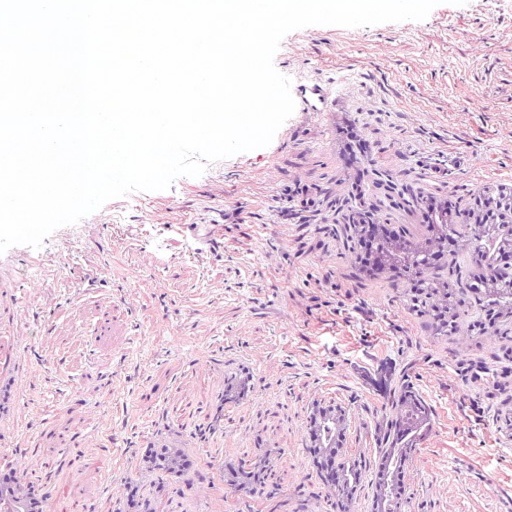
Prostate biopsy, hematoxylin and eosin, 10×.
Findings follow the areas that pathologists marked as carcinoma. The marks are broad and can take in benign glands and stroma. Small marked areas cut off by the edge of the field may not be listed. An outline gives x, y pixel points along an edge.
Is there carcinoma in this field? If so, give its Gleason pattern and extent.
Yes: adenocarcinoma, Gleason pattern 4.
Pattern 4 in about 60% of the tissue.
Pattern 4:
(0, 447) (0, 511) (53, 511) (53, 474) (26, 465)
(511, 172) (431, 171) (342, 90) (306, 104) (267, 154) (249, 327) (78, 511) (511, 511)